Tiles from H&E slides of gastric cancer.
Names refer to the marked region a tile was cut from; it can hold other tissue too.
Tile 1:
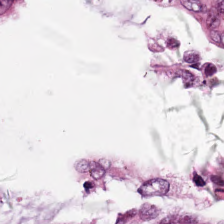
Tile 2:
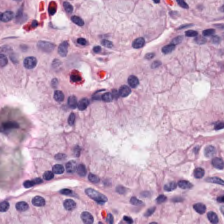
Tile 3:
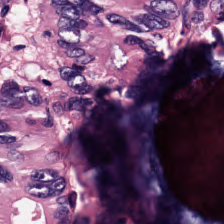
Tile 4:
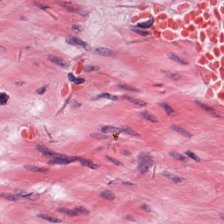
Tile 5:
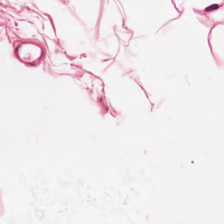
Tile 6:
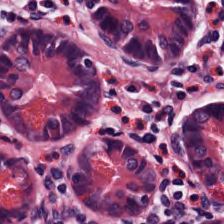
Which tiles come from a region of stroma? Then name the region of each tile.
None of them.
Tile 1: mucin.
Tile 2: normal gastric mucosa.
Tile 3: tumor epithelium.
Tile 4: smooth muscle.
Tile 5: adipose tissue.
Tile 6: normal gastric mucosa.